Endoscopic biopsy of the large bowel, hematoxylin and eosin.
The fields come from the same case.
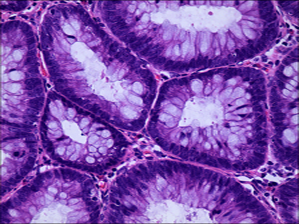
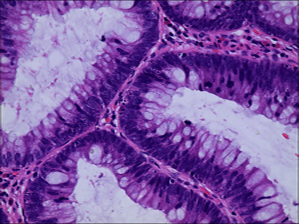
This is low-grade intraepithelial neoplasia.